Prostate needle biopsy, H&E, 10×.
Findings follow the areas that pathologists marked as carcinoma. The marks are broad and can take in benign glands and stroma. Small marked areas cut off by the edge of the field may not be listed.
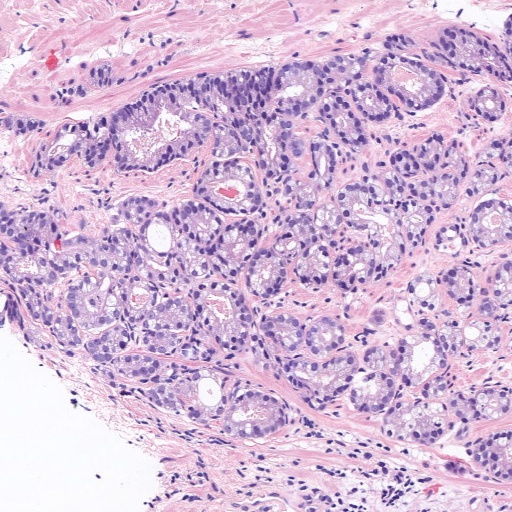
Diagnosis: prostatic adenocarcinoma
Gleason pattern 3: about 80% of the tissue